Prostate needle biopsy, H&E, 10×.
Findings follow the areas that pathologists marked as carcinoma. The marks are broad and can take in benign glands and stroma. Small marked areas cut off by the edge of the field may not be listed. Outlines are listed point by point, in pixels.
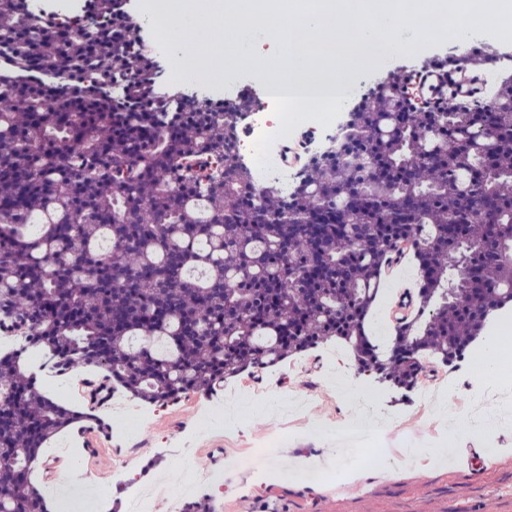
Adenocarcinoma of the prostate, Gleason pattern 4 in about 85% of the tissue.
Cribriform glands are present.
Pattern 4:
0,3 0,511 49,511 42,461 62,432 249,390 325,338 409,403 456,378 474,331 511,309 511,54 384,83 334,155 275,192 245,155 267,130 256,105 160,89 168,69 133,0